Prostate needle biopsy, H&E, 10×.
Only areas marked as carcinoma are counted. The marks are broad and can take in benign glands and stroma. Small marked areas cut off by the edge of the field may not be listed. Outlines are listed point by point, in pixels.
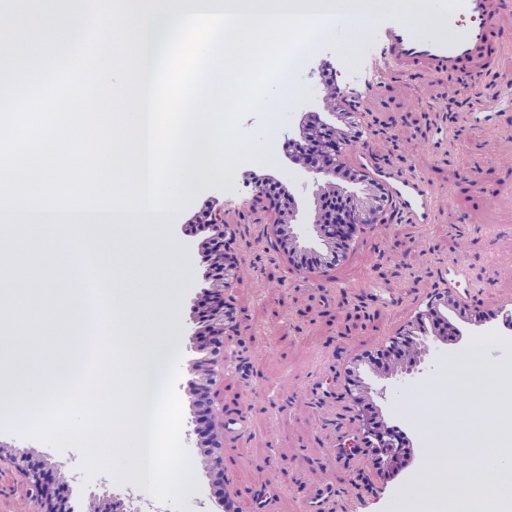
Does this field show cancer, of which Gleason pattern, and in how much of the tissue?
Benign prostatic tissue; no carcinoma.